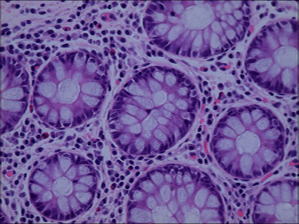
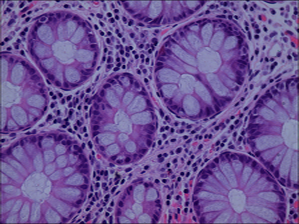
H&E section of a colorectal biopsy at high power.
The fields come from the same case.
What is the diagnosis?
Bland colorectal crypts without dysplasia.